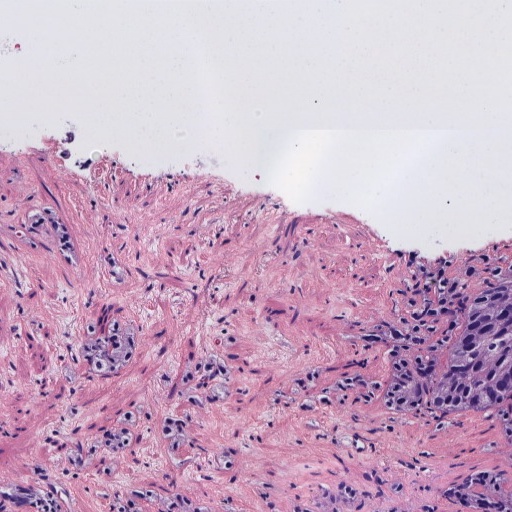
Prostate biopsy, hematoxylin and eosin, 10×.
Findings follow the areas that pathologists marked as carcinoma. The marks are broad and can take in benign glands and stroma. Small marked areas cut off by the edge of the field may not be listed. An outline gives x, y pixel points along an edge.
Adenocarcinoma of the prostate, Gleason pattern 5 in about 35% of the tissue.
Pattern 5:
(511, 268) (504, 278) (479, 292) (462, 294) (455, 275) (444, 263) (414, 264) (393, 292) (396, 305) (410, 305) (402, 321) (389, 322) (372, 332) (348, 333) (343, 339) (343, 348) (386, 350) (386, 375) (356, 376) (322, 388) (326, 380) (359, 368) (367, 359) (336, 361) (276, 395) (239, 441) (226, 448) (196, 443) (201, 406) (225, 400) (239, 381) (234, 354) (229, 349) (212, 349) (153, 379) (153, 389) (166, 389) (170, 395) (170, 407) (161, 419) (146, 420) (142, 410) (132, 405) (120, 413) (116, 424) (71, 440) (65, 447) (65, 460) (52, 470) (26, 468) (43, 485) (6, 478) (0, 480) (0, 494) (30, 510) (80, 511) (66, 492) (67, 478) (74, 478) (95, 458) (107, 458) (99, 471) (101, 480) (119, 471) (125, 454) (144, 440) (159, 444) (159, 458) (166, 467) (199, 460) (215, 472) (231, 471) (245, 461) (258, 439) (285, 420) (318, 443) (332, 444) (348, 454) (366, 452) (360, 466) (362, 479) (306, 486) (310, 500) (293, 508) (270, 491) (258, 491) (263, 511) (361, 511) (382, 499) (386, 501) (383, 511) (419, 511) (413, 501) (433, 493) (432, 482) (421, 481) (405, 489) (401, 482) (427, 472) (438, 459) (436, 448) (395, 461) (389, 474) (378, 467) (381, 458) (375, 440) (384, 433) (413, 428) (417, 422) (425, 424) (424, 438) (435, 437) (451, 426) (451, 413) (471, 412) (479, 422) (491, 419) (496, 426) (495, 442) (474, 454) (494, 454) (506, 444) (507, 458) (498, 466) (451, 482) (443, 488) (441, 500) (470, 511) (511, 511)
(0, 186) (1, 207) (19, 225) (21, 231) (37, 232) (46, 225) (61, 245) (65, 264) (71, 270) (77, 269) (77, 249) (71, 240) (64, 208)
(97, 493) (99, 498) (112, 504) (106, 507) (106, 511) (233, 511) (226, 507) (214, 506) (206, 494) (201, 491) (174, 491) (155, 486) (148, 481) (123, 492) (101, 489)